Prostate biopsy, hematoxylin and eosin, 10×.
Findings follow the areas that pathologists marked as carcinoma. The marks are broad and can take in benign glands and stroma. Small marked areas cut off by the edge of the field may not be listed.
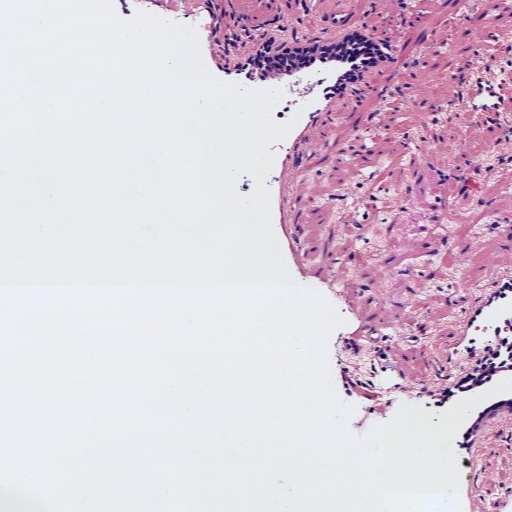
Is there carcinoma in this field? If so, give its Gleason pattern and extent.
Benign prostatic tissue; no carcinoma.